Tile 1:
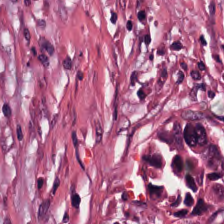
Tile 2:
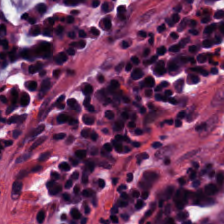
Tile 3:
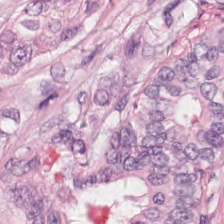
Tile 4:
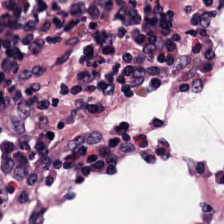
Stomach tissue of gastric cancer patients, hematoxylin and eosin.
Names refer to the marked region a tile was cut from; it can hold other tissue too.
Tile 1: stroma.
Tile 2: lymphocyte aggregate.
Tile 3: tumor epithelium.
Tile 4: lymphocyte aggregate.